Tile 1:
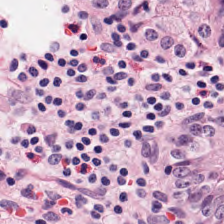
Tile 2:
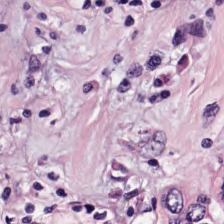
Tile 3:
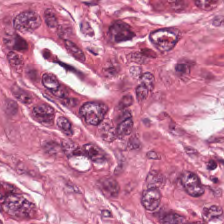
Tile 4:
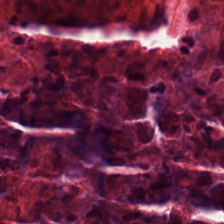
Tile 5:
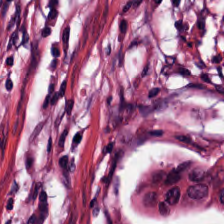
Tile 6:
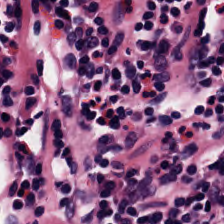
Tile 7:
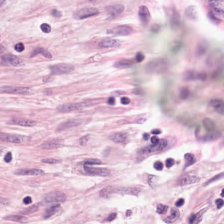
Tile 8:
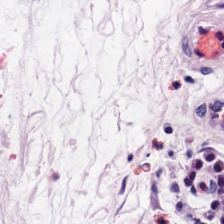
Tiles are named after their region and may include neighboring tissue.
Tiles from H&E slides of gastric cancer.
Tile 1: lymphocyte aggregate.
Tile 2: stroma.
Tile 3: tumor epithelium.
Tile 4: tumor epithelium.
Tile 5: stroma.
Tile 6: lymphocyte aggregate.
Tile 7: stroma.
Tile 8: mucus.